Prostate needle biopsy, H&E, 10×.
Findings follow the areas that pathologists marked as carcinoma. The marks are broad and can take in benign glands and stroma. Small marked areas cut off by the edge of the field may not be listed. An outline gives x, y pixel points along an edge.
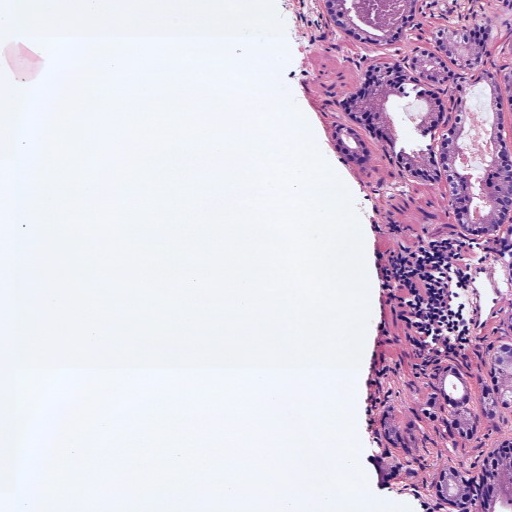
Prostatic adenocarcinoma, Gleason pattern 3 in about 5% of the tissue.
Pattern 3:
308,0 329,33 371,51 383,51 411,39 422,0